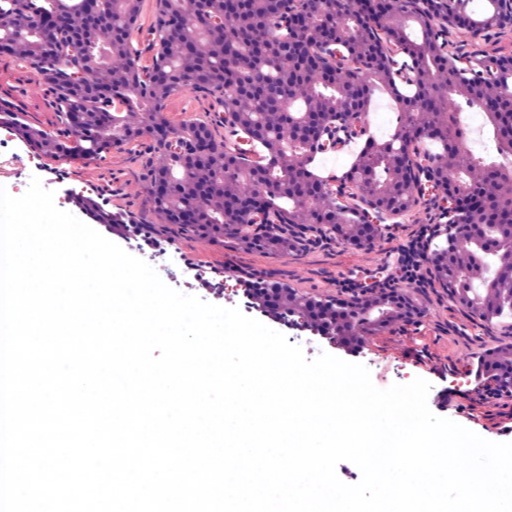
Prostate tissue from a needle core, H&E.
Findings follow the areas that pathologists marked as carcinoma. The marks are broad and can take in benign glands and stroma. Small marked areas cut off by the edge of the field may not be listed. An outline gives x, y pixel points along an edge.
Adenocarcinoma of the prostate, Gleason pattern 4 in about 55% of the tissue.
Cribriform glands are present.
Pattern 4:
0,0 0,55 45,77 53,133 149,141 138,189 162,234 274,259 374,251 422,199 433,0 154,0 144,84 131,45 146,0